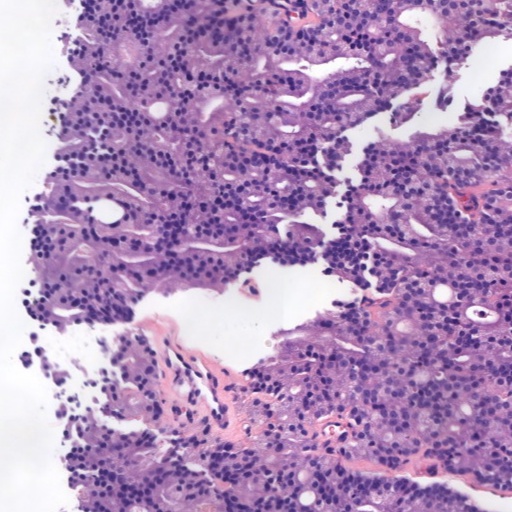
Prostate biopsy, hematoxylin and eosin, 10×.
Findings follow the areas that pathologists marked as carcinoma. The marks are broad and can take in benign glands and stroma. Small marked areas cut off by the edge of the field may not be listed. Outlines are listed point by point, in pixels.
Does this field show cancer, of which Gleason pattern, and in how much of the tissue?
Yes: prostatic adenocarcinoma, Gleason pattern 4.
Pattern 4 in about 70% of the tissue.
Cribriform glands are present.
Pattern 4:
46,316 127,317 170,284 244,275 323,186 327,139 500,30 511,0 95,0 39,225
496,124 411,140 369,162 352,195 356,226 337,240 333,260 364,285 363,263 376,251 383,279 413,294 385,307 371,335 358,334 369,350 362,360 300,339 243,376 235,404 242,431 289,454 220,449 214,488 147,432 126,432 94,474 94,500 105,511 477,511 447,490 354,476 311,454 321,423 342,415 355,421 341,446 350,464 396,469 426,458 511,490 511,146